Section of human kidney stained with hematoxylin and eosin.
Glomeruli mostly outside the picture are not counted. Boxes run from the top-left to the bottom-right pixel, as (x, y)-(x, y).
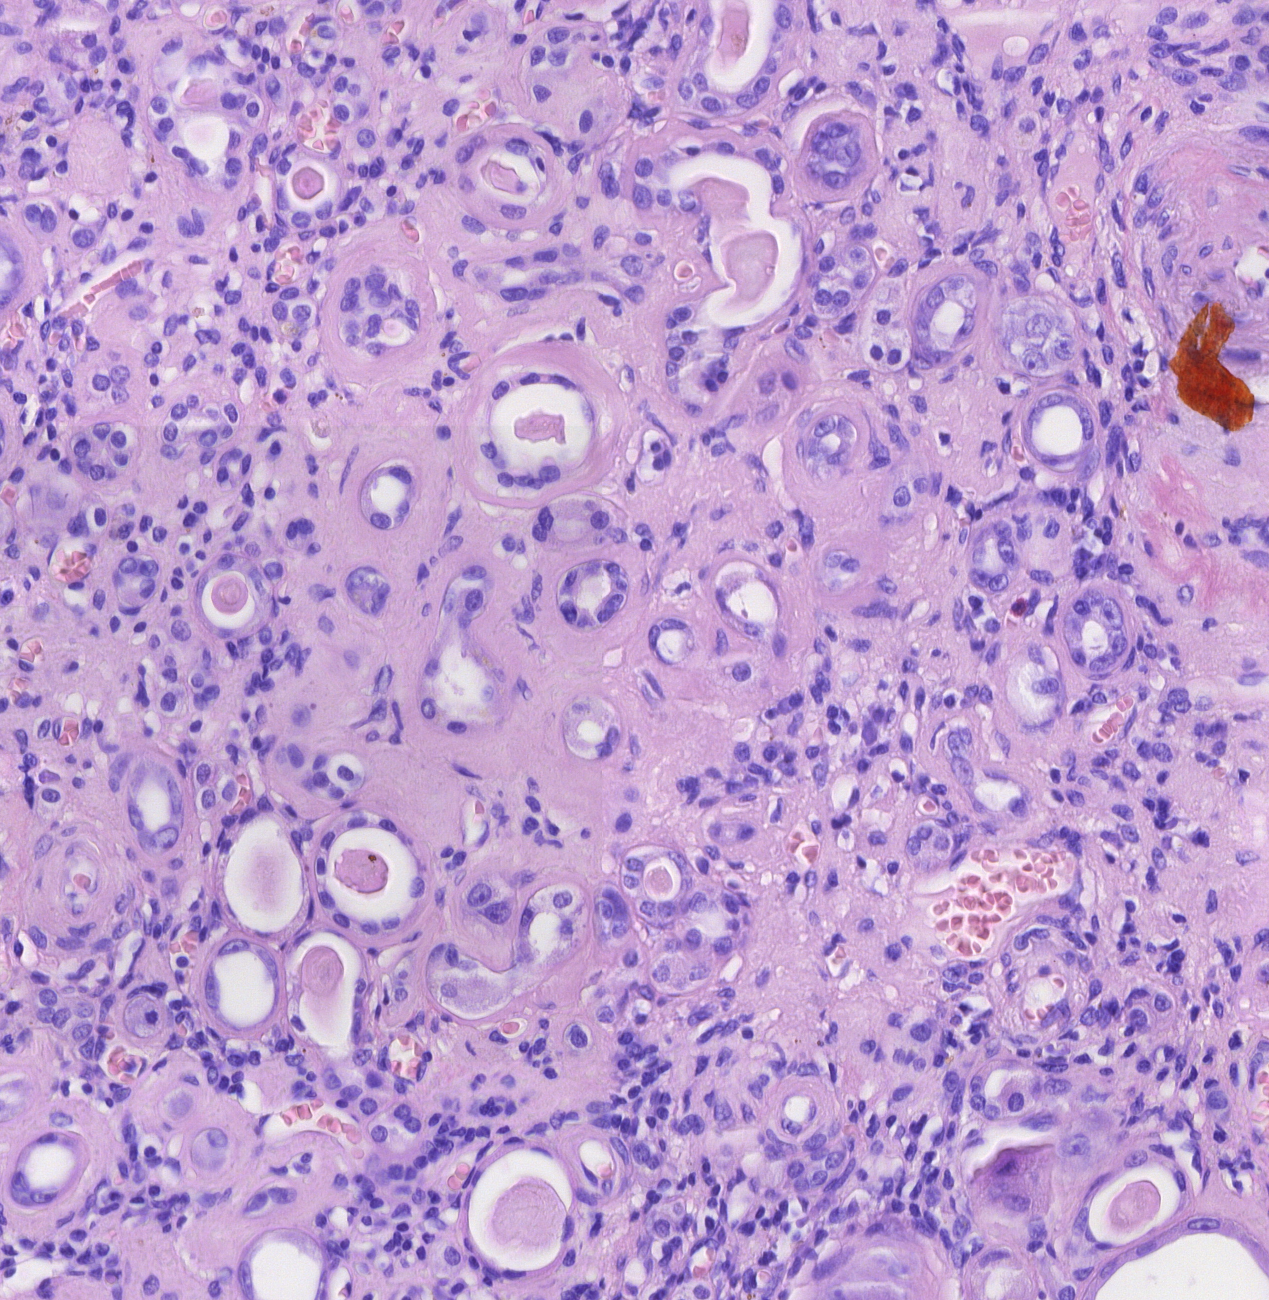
This field holds no glomerulus.